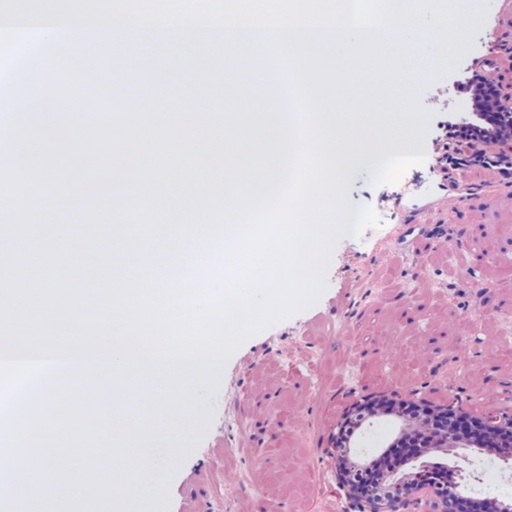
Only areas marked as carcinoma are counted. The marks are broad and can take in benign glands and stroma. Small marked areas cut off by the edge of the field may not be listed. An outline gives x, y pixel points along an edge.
Prostate tissue from a needle core, H&E.
No carcinoma. Benign prostate.